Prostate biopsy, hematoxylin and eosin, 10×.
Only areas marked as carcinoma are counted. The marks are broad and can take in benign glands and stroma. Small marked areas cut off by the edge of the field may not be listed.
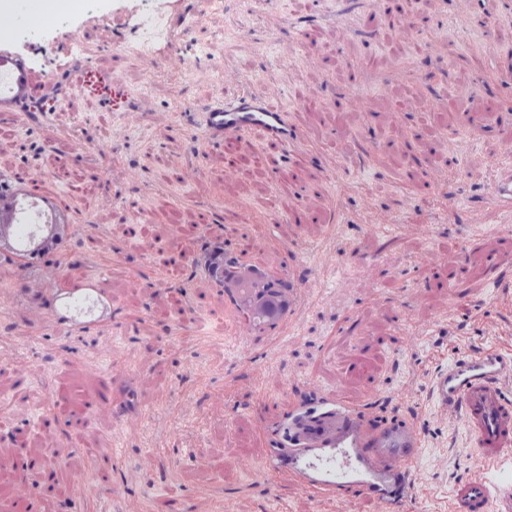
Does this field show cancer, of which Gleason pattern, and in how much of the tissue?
Yes: adenocarcinoma of the prostate, Gleason patterns 3 and 4.
Pattern 3 in under 5% and pattern 4 in under 5% of the tissue.